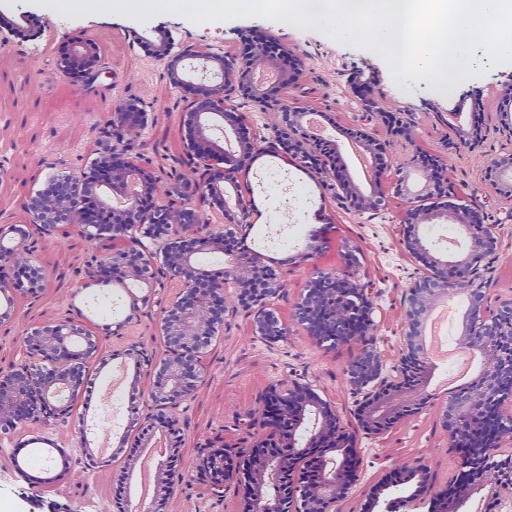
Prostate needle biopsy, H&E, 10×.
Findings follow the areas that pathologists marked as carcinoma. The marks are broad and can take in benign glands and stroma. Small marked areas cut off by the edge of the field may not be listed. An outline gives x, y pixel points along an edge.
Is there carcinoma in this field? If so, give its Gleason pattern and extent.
Yes: prostatic adenocarcinoma, Gleason pattern 3.
Pattern 3 in nearly all of the tissue.
Pattern 3:
(0, 48) (0, 485) (42, 511) (511, 511) (511, 114) (317, 121) (92, 34)